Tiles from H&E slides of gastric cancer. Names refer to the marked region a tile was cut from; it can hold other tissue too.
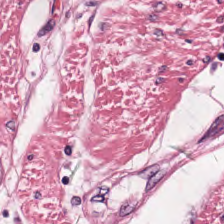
Region of muscle.